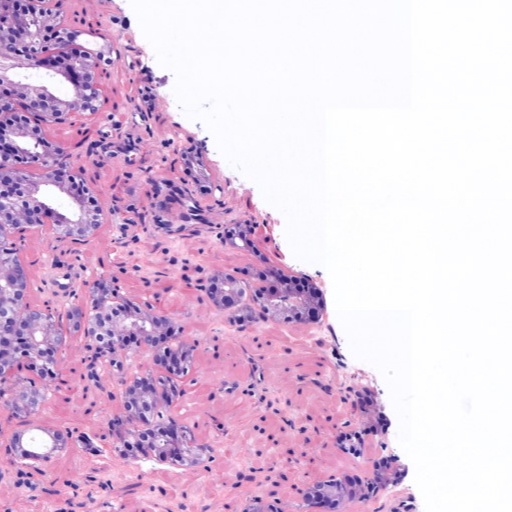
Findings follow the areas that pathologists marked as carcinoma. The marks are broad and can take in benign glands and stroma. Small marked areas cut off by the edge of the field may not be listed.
H&E section of a prostate core biopsy.
Adenocarcinoma, Gleason pattern 4 in about 80% of the tissue.